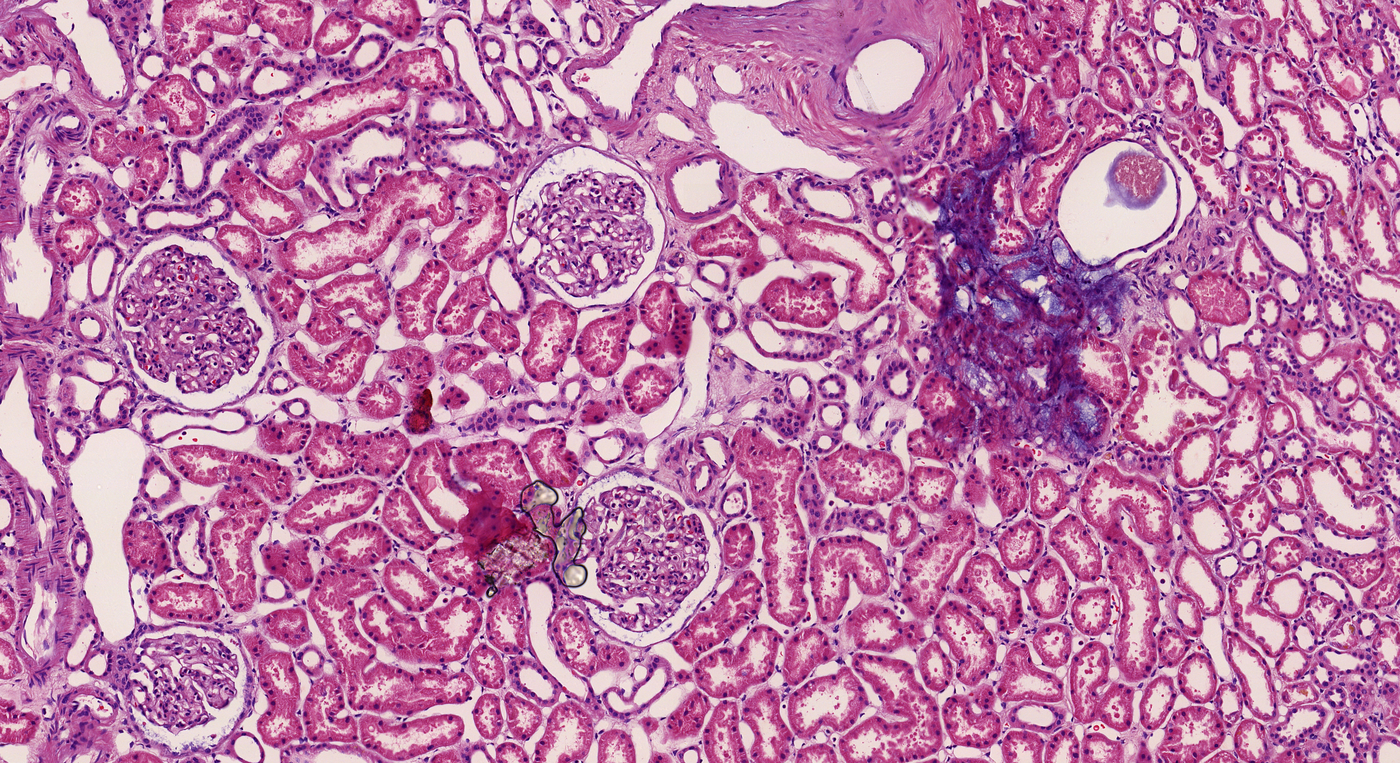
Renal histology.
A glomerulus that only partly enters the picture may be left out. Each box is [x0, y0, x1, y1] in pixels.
Non-sclerosed glomerulus: [109, 231, 278, 413]
Non-sclerosed glomerulus: [119, 622, 254, 758]
Non-sclerosed glomerulus: [504, 143, 678, 316]
Non-sclerosed glomerulus: [563, 467, 720, 649]
Non-sclerosed glomerulus: [1050, 128, 1186, 273]
5 glomeruli, none sclerotic.